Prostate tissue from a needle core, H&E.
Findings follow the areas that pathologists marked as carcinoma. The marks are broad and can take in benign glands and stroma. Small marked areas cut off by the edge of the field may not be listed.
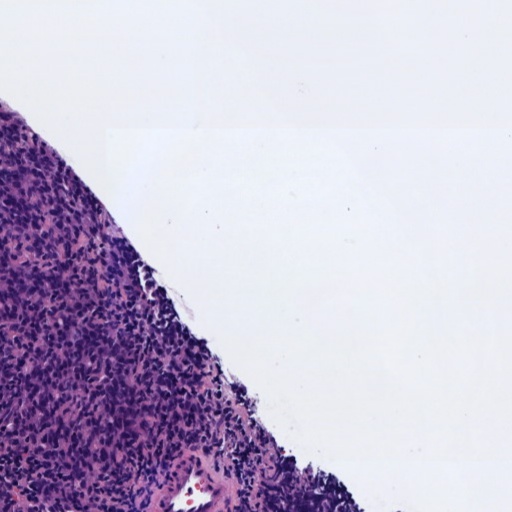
Adenocarcinoma, Gleason pattern 5 in about 55% of the tissue.